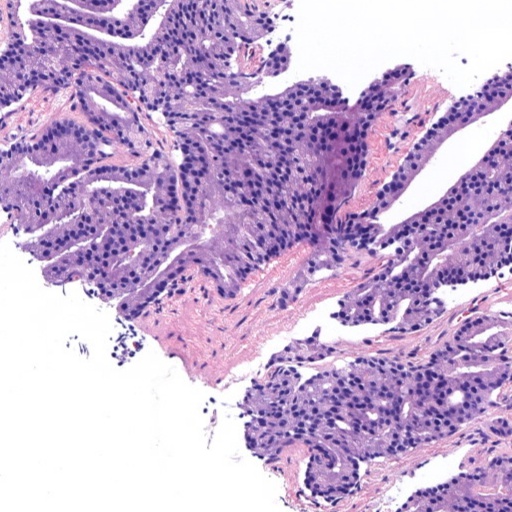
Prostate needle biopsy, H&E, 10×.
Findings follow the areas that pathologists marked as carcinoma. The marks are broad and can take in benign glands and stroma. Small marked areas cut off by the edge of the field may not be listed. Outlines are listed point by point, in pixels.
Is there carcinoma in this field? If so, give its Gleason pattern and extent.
Yes: adenocarcinoma, Gleason pattern 4.
Pattern 4 in about 20% of the tissue.
Pattern 4:
511,312 488,307 466,316 418,360 356,356 310,378 288,360 270,360 241,394 245,447 260,463 309,448 316,469 305,498 332,509 392,465 462,434 480,450 471,466 377,511 511,511 511,413 497,417 511,378